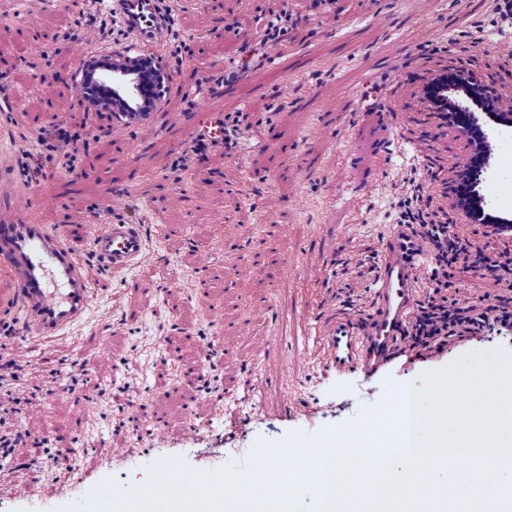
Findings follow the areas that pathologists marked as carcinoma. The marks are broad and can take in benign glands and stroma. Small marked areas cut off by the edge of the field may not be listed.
Prostate tissue from a needle core, H&E.
Benign prostatic tissue; no carcinoma.